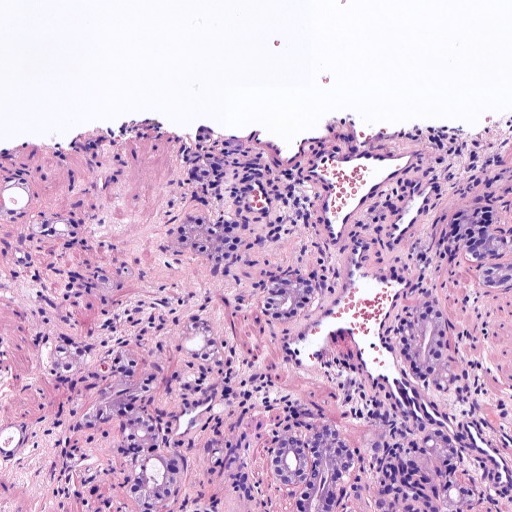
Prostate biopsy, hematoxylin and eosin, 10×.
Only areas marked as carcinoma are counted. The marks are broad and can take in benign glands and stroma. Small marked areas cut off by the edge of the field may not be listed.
Prostatic adenocarcinoma, Gleason pattern 3 in under 5% and pattern 4 in under 5% of the tissue.